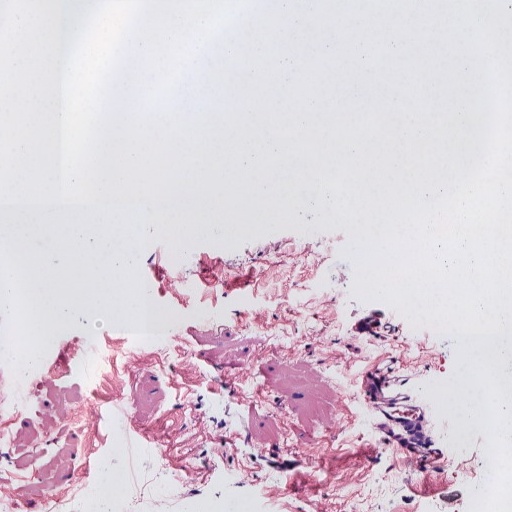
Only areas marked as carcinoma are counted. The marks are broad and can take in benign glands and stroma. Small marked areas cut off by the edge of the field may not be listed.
Prostate needle biopsy, H&E, 10×.
Benign prostatic tissue; no carcinoma.